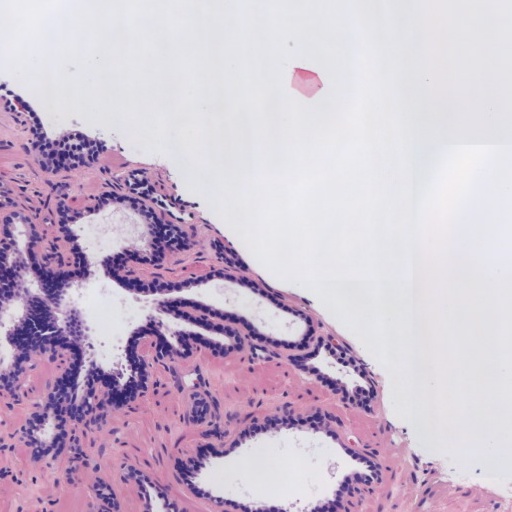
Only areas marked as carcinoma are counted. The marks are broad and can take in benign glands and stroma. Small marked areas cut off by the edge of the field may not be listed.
H&E section of a prostate core biopsy.
No carcinoma. Benign prostate.